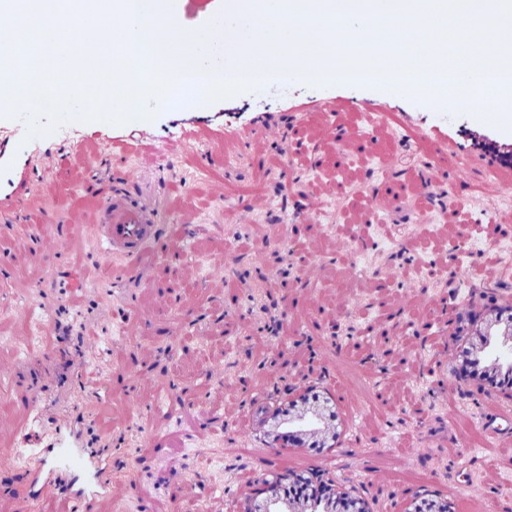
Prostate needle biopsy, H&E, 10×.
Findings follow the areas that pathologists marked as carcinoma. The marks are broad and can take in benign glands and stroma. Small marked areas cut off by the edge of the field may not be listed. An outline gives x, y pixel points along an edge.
No carcinoma. Benign prostate.